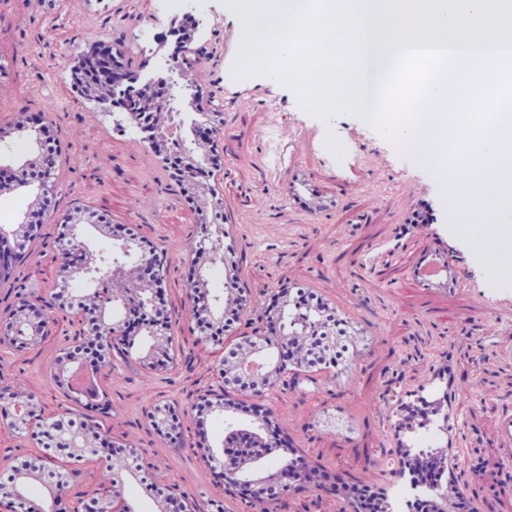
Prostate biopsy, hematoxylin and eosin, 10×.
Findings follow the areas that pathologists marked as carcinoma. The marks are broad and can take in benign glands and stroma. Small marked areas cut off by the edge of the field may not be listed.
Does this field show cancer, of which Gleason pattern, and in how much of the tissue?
Yes: adenocarcinoma, Gleason patterns 3 and 4.
Pattern 3 in about 45% and pattern 4 in about 15% of the tissue.